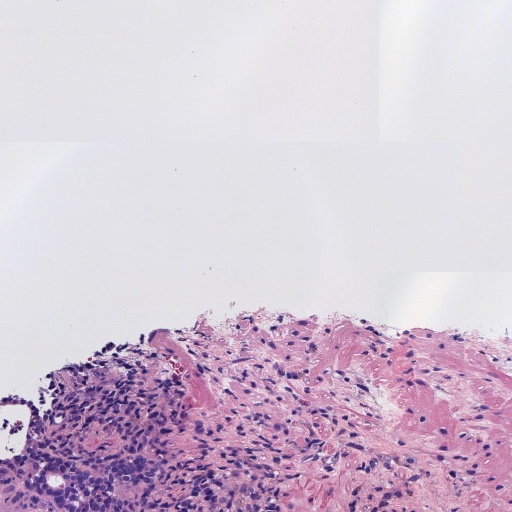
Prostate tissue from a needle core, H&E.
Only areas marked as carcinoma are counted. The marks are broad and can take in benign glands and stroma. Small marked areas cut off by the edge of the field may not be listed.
No carcinoma. Benign prostate.